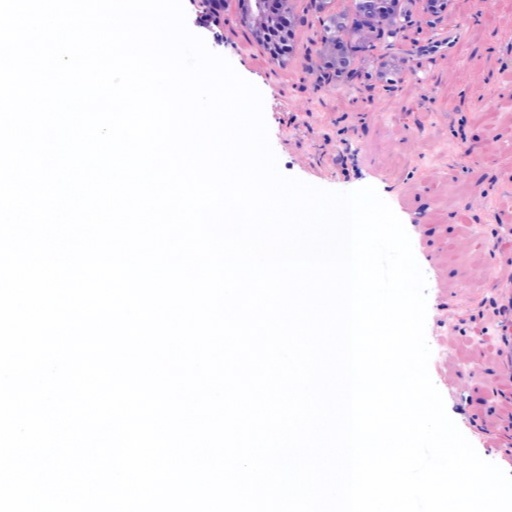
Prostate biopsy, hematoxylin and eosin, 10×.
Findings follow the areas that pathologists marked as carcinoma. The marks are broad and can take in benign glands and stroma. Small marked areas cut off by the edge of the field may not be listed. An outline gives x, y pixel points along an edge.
Diagnosis: prostatic adenocarcinoma
Gleason pattern 4: about 30% of the tissue
No cribriform glands.
Pattern 4:
203,0 226,37 318,126 343,118 440,35 507,0